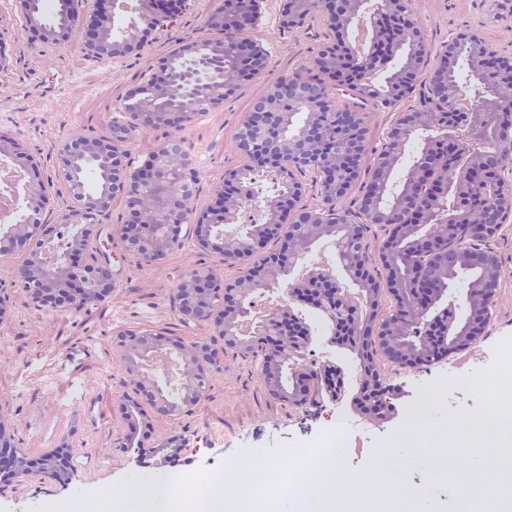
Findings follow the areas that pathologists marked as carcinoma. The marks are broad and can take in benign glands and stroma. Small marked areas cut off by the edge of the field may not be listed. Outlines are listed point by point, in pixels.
Prostate biopsy, hematoxylin and eosin, 10×.
Diagnosis: adenocarcinoma of the prostate
Gleason pattern 3: nearly all of the tissue
Pattern 3:
0,0 0,503 337,410 359,451 411,380 511,328 511,24 465,32 443,0